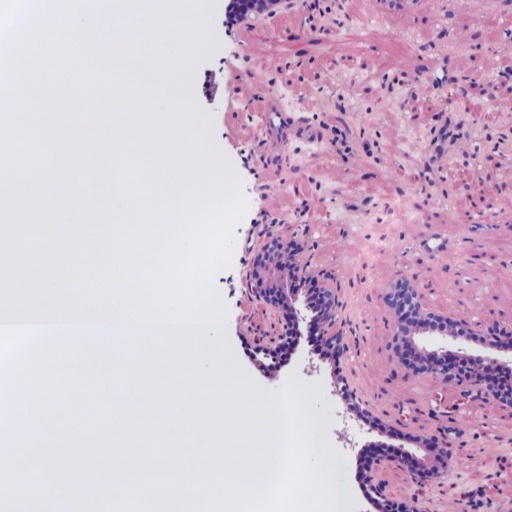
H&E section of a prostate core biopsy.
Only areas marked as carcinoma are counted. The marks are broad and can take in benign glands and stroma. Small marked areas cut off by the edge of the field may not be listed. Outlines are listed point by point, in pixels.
Benign prostatic tissue; no carcinoma.